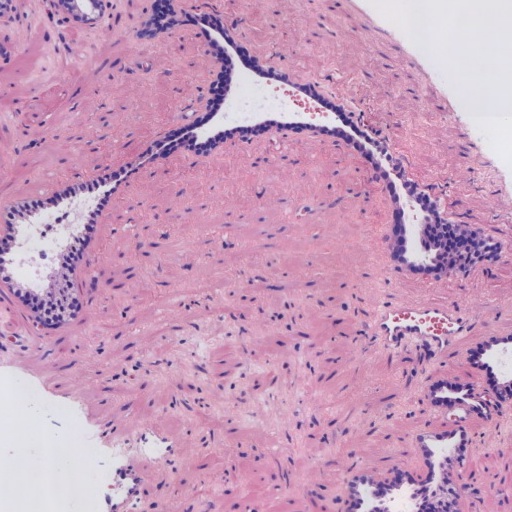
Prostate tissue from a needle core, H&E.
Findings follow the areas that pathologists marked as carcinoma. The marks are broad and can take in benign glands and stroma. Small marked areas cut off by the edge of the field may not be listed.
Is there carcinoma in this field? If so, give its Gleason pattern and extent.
Benign prostatic tissue; no carcinoma.